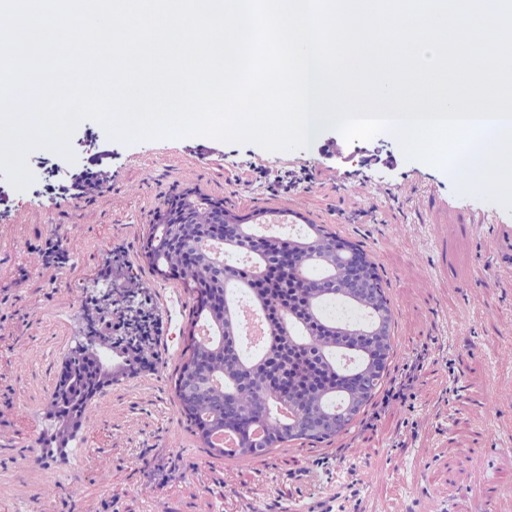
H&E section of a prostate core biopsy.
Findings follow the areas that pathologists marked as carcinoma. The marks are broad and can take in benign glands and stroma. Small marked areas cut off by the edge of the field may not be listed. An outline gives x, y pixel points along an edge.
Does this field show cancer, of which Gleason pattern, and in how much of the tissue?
Yes: adenocarcinoma, Gleason pattern 4.
Pattern 4 in about 40% of the tissue.
There is a cribriform component.
Pattern 4:
(179, 170) (105, 248) (56, 357) (21, 363) (66, 382) (55, 465) (81, 472) (106, 428) (156, 389) (201, 469) (223, 470) (184, 511) (231, 511) (379, 385) (379, 290) (349, 217) (267, 184)